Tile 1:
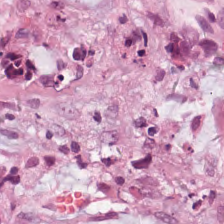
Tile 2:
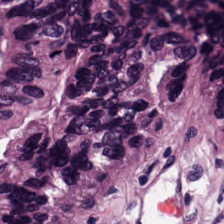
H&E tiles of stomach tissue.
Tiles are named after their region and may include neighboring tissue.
Tile 1: stroma.
Tile 2: tumor epithelium.